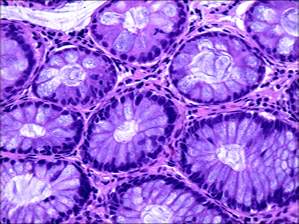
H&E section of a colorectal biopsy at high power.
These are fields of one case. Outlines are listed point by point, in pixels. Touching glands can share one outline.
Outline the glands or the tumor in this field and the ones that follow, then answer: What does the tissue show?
Crypts in the picture above:
(9, 24) (0, 24) (0, 97) (3, 99) (22, 87) (35, 62) (28, 45) (16, 33) (15, 27)
(0, 109) (1, 150) (68, 154) (79, 140) (79, 113) (32, 102)
(0, 157) (1, 223) (58, 223) (71, 213) (76, 215) (89, 196) (86, 175) (72, 163) (16, 162)
(115, 68) (84, 47) (54, 51) (38, 70) (32, 91) (63, 104) (89, 104) (116, 86)
(175, 105) (148, 92) (116, 99) (90, 117) (83, 161) (95, 170) (138, 168) (156, 156) (178, 117)
(91, 34) (119, 59) (153, 61) (181, 32) (188, 6) (182, 0) (107, 0) (92, 15)
(110, 200) (113, 223) (241, 223) (200, 194) (185, 191) (176, 179) (162, 175) (123, 183)
(241, 38) (211, 31) (186, 41) (170, 64) (170, 77) (182, 96) (199, 104) (219, 104) (257, 86) (263, 79) (264, 62)
(184, 129) (180, 171) (208, 194) (245, 212) (269, 201) (283, 206) (298, 199) (298, 131) (286, 121) (231, 111)
(256, 0) (245, 17) (249, 36) (279, 61) (298, 60) (298, 0)
(296, 79) (292, 82) (287, 90) (287, 92) (290, 95) (290, 98) (287, 103) (289, 107) (289, 112) (293, 113) (298, 118) (298, 79)
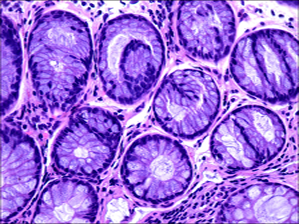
Crypts in the picture above:
(0, 15) (0, 114) (3, 114) (17, 98) (21, 49) (12, 23)
(8, 127) (0, 130) (0, 223) (7, 223) (23, 208) (34, 192) (40, 171) (39, 153) (32, 138)
(53, 10) (43, 14) (30, 33) (28, 68) (42, 102) (51, 111) (57, 106) (67, 111) (85, 83) (92, 43) (85, 22)
(38, 199) (35, 223) (93, 223) (97, 197) (85, 182) (50, 182)
(83, 107) (57, 136) (55, 161) (71, 174) (96, 176) (111, 161) (122, 129) (110, 114)
(124, 14) (102, 28) (98, 72) (105, 92) (128, 104) (157, 77) (163, 62) (163, 43) (146, 18)
(137, 139) (126, 153) (121, 167) (126, 189) (135, 197) (152, 203) (180, 195) (191, 177) (191, 166) (183, 147) (162, 135) (146, 135)
(188, 68) (164, 77) (153, 108) (156, 120) (165, 130) (192, 138) (200, 135) (214, 119) (219, 93) (209, 75)
(179, 0) (182, 6) (177, 21) (180, 43) (186, 49) (215, 61) (225, 56) (234, 38) (234, 16) (225, 0)
(279, 117) (256, 105) (233, 110) (213, 131) (213, 156) (222, 167) (250, 169) (265, 163) (283, 146) (284, 128)
(298, 192) (278, 183) (249, 185) (229, 194) (215, 222) (298, 223)
(241, 38) (230, 58) (236, 82) (263, 100) (287, 103) (298, 93) (298, 40) (279, 29) (262, 29)
Normal mucosa.